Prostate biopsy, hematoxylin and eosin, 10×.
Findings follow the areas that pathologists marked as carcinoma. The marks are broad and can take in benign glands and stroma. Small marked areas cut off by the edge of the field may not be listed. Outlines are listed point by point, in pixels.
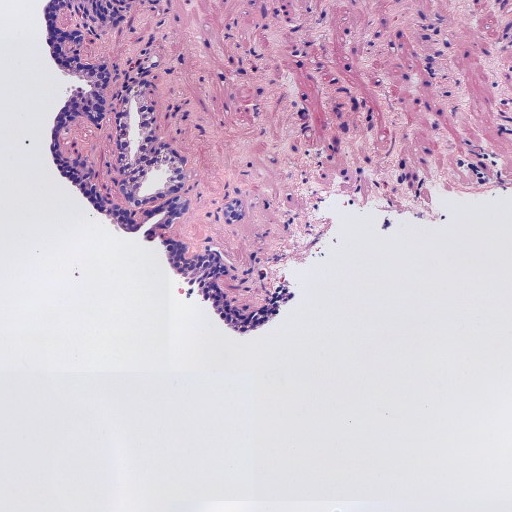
No carcinoma. Benign prostate.